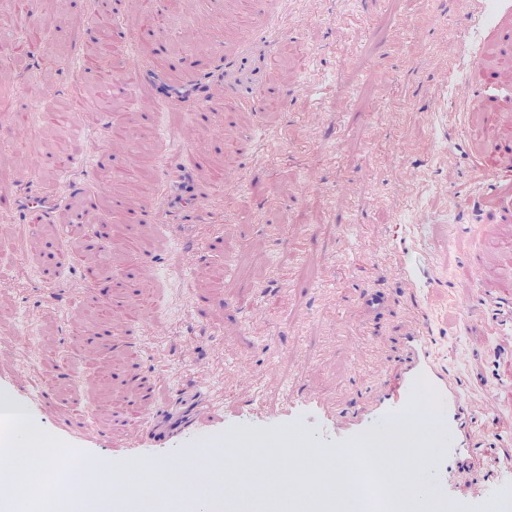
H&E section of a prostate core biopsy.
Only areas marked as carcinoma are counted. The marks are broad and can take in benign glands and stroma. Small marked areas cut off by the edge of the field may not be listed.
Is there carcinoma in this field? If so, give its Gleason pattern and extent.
Benign prostatic tissue; no carcinoma.